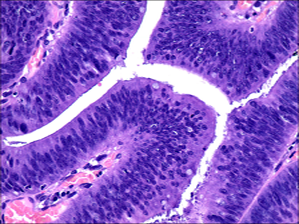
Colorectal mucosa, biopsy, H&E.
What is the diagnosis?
High-grade intraepithelial neoplasia.